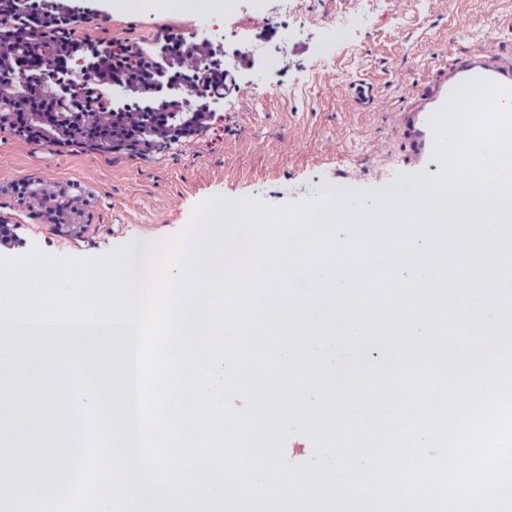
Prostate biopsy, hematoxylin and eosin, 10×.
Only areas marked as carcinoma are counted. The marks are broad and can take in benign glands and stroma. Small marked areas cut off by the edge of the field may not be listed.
Adenocarcinoma, Gleason pattern 4 in about 30% of the tissue.
There is a cribriform component.